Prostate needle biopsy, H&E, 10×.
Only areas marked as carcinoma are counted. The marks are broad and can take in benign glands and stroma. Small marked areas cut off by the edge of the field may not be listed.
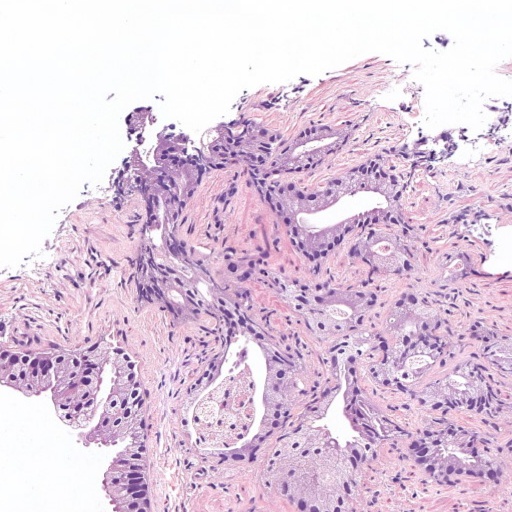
Adenocarcinoma of the prostate, Gleason pattern 4 in about 45% of the tissue.
Cribriform pattern: absent.